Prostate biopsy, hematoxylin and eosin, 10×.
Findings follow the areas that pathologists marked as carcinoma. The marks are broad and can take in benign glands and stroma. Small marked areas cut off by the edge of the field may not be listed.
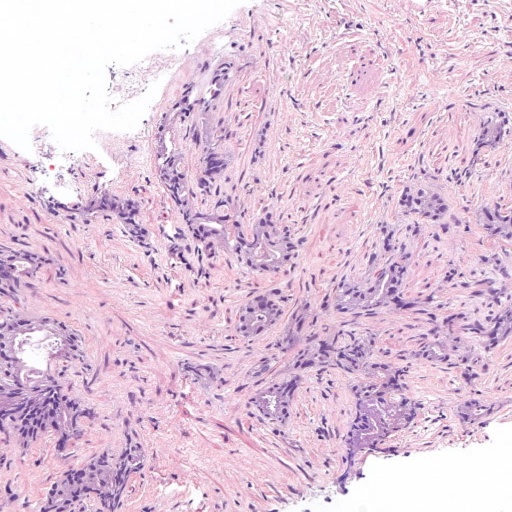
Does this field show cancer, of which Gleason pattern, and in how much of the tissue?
Yes: adenocarcinoma, Gleason pattern 4.
Pattern 4 in about 65% of the tissue.
No cribriform glands.